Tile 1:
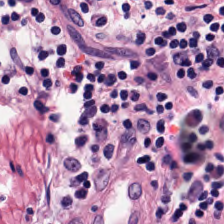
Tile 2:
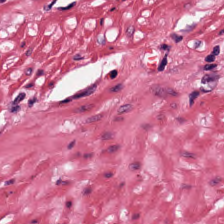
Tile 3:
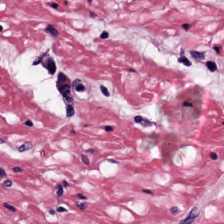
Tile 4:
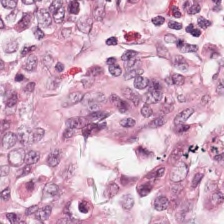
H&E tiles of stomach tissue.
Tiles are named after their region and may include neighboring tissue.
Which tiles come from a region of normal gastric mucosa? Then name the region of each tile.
None of them.
Tile 1: lymphocyte aggregate.
Tile 2: smooth muscle.
Tile 3: smooth muscle.
Tile 4: tumor epithelium.